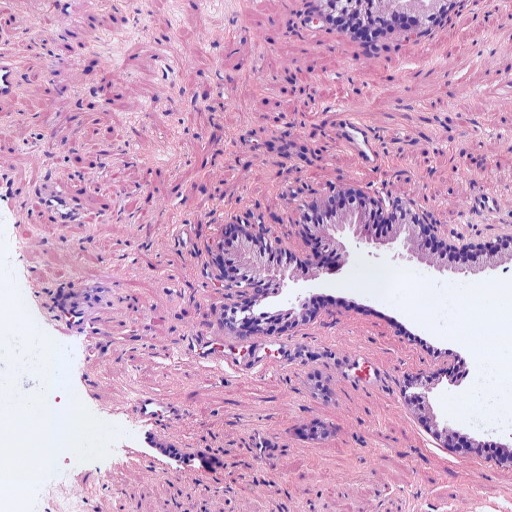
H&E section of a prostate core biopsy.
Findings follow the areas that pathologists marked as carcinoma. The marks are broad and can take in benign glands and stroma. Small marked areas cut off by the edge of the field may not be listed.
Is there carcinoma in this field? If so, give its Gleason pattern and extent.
No carcinoma. Benign prostate.